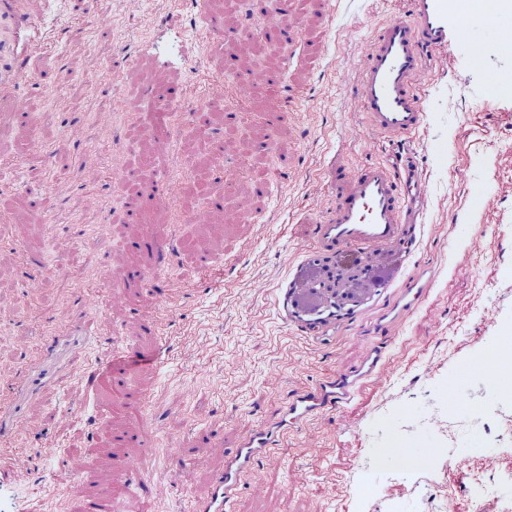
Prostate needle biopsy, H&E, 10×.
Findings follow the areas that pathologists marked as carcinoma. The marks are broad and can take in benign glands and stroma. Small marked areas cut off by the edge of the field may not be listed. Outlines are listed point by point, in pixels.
No carcinoma. Benign prostate.